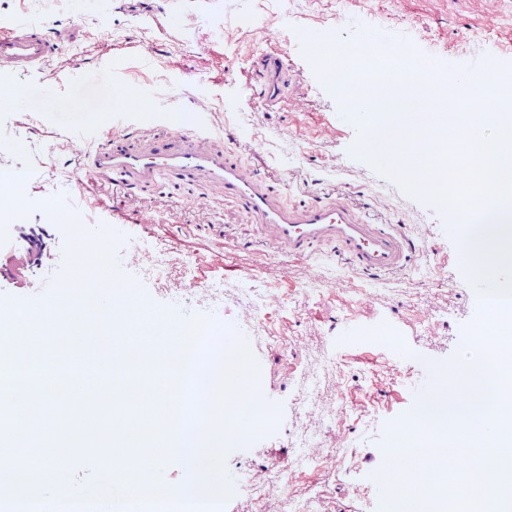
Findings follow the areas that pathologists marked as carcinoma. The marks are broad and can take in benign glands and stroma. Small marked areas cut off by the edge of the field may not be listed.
Prostate tissue from a needle core, H&E.
Benign prostatic tissue; no carcinoma.